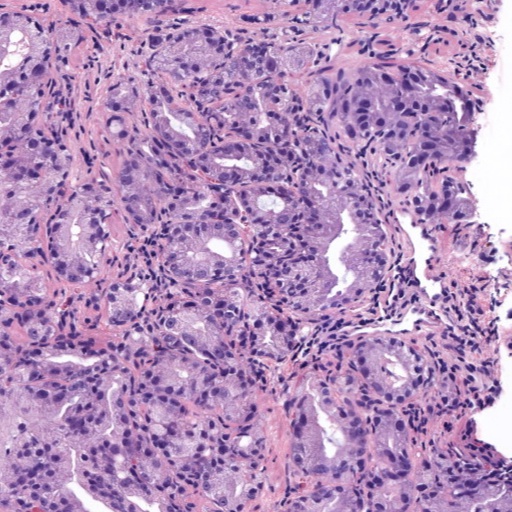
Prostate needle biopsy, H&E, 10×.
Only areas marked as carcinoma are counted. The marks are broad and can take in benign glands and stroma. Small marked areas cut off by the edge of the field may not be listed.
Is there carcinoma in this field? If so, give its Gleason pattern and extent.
Yes: adenocarcinoma, Gleason pattern 4.
Pattern 4 in nearly all of the tissue.